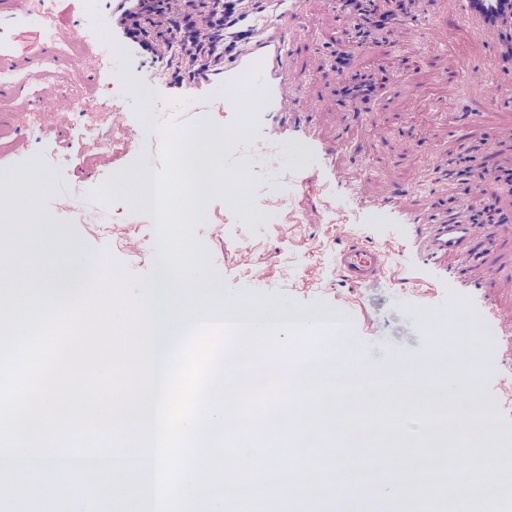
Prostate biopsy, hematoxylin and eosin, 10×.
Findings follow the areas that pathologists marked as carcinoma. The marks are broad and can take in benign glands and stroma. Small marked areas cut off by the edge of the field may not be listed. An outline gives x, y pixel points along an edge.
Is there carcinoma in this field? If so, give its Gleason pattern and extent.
Benign prostatic tissue; no carcinoma.